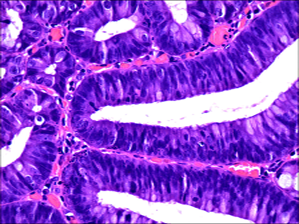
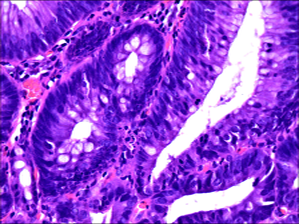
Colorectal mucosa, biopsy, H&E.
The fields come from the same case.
The findings are those of high-grade dysplasia (intraepithelial neoplasia).